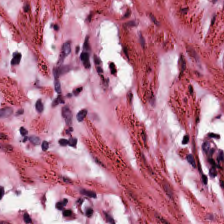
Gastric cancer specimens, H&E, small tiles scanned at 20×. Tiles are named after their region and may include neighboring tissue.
Region of muscle.